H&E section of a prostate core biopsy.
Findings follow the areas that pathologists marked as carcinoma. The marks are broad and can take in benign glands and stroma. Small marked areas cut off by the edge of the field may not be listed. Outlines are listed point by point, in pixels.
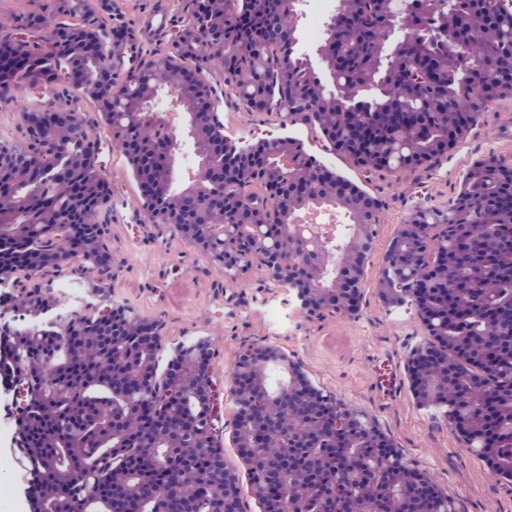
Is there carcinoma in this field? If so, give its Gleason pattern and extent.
Yes: adenocarcinoma, Gleason pattern 4.
Pattern 4 in about 80% of the tissue.
Cribriform glands are present.
Pattern 4:
0,285 78,263 103,283 122,274 120,199 94,168 93,103 140,198 211,264 241,277 263,266 319,319 359,317 393,205 385,185 450,153 511,96 511,5 332,0 320,41 302,49 311,0 0,4 0,102 33,81 65,98 19,113 18,143 0,149
5,336 39,511 458,511 384,424 265,350 225,368 196,342 162,372 166,321 114,302
494,157 467,175 464,205 446,234 416,215 401,218 381,295 416,339 414,410 448,421 511,489 511,162